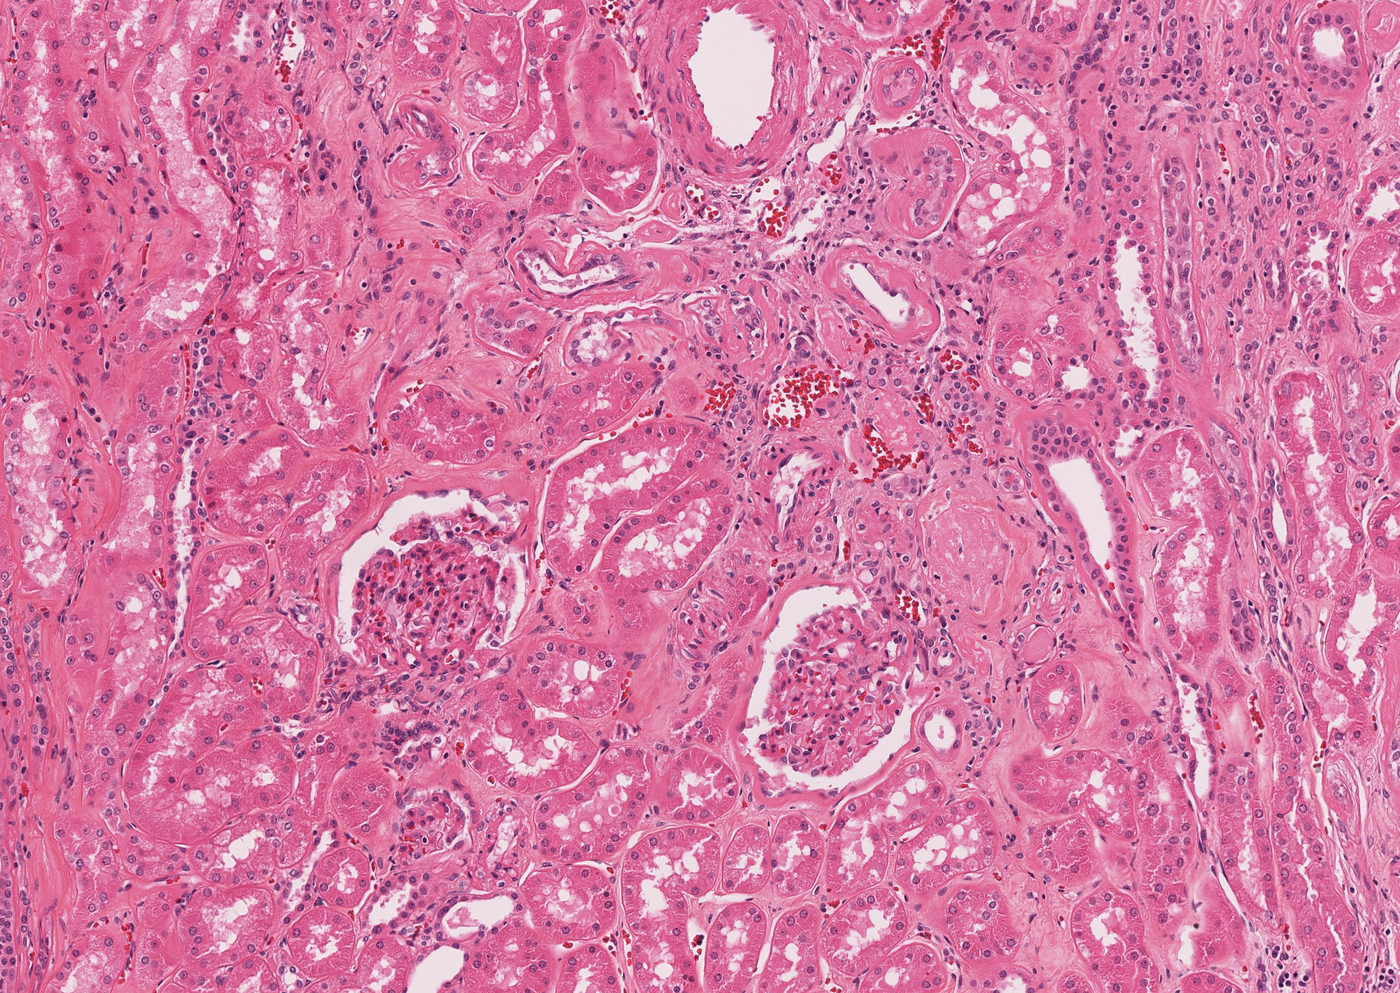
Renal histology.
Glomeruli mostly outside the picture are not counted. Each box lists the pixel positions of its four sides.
Normal glomerulus: left=317, top=479, right=547, bottom=699
Normal glomerulus: left=731, top=570, right=966, bottom=798
2 glomeruli, none sclerosed.